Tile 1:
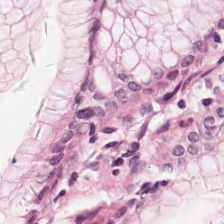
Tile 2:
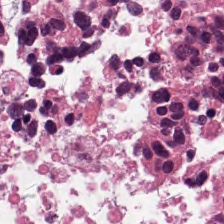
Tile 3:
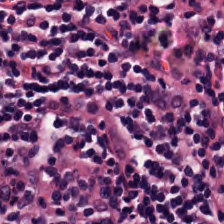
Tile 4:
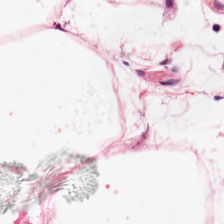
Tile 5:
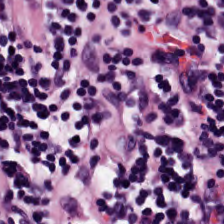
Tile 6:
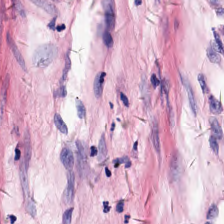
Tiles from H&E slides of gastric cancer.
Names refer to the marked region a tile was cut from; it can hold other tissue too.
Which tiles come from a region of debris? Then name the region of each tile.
Tile 2.
Tile 1: normal mucosa.
Tile 2: debris.
Tile 3: lymphocyte aggregate.
Tile 4: adipose tissue.
Tile 5: lymphocyte aggregate.
Tile 6: stroma.